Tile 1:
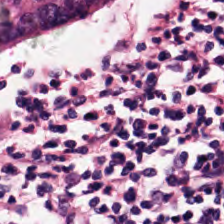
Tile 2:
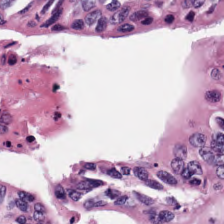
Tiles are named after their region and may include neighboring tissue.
Gastric cancer specimens, H&E, small tiles scanned at 20×.
Tile 1: lymphocyte aggregate.
Tile 2: tumor epithelium.